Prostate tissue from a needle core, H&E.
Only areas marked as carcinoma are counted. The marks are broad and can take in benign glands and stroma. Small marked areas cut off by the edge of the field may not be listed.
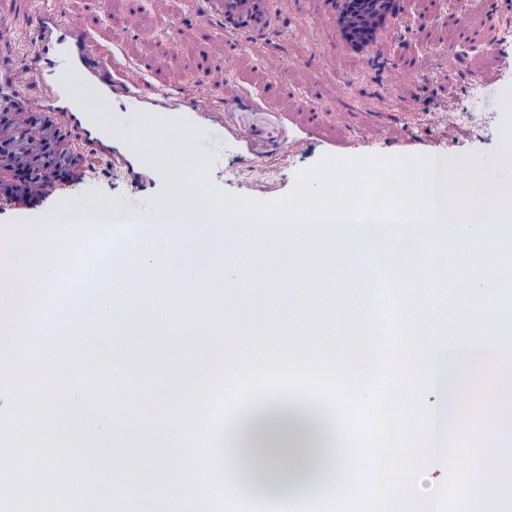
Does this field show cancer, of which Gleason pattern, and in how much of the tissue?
Yes: adenocarcinoma, Gleason pattern 5.
Pattern 5 in about 10% of the tissue.